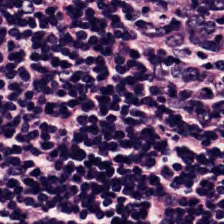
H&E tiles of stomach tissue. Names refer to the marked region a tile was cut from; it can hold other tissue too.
Region of lymphocyte aggregate.
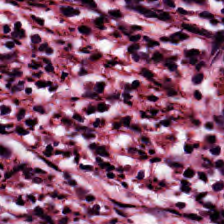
Region of lymphocyte aggregate.
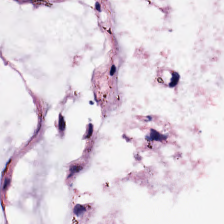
Region of mucin.
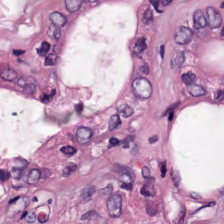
Region of tumor epithelium.
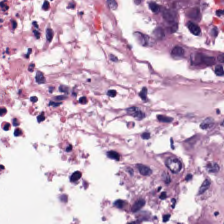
Region of debris.
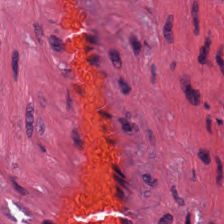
Region of smooth muscle.
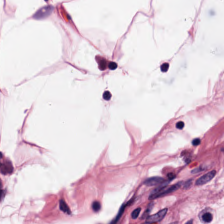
Region of adipose tissue.
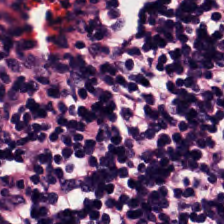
Region of lymphocyte aggregate.